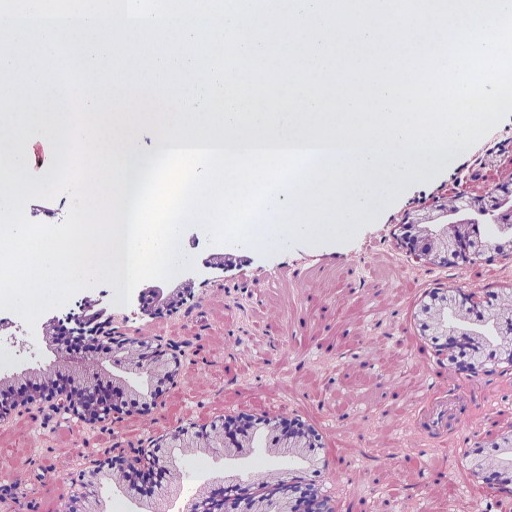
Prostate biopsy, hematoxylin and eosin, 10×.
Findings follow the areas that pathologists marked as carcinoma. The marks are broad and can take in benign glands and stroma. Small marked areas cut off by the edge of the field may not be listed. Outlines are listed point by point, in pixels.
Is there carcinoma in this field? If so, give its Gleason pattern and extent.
No carcinoma. Benign prostate.